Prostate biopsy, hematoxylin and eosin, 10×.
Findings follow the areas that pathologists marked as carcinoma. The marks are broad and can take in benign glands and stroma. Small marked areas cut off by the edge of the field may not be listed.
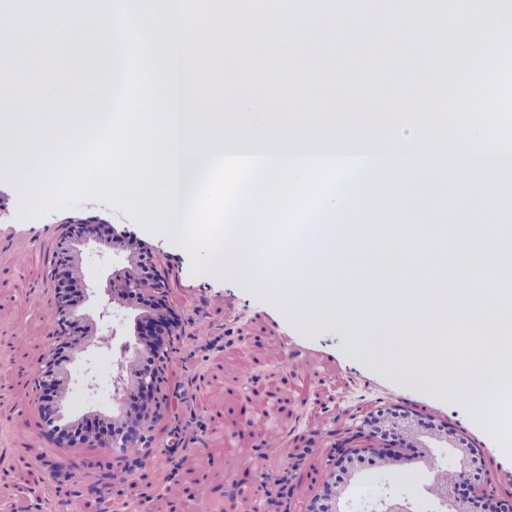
Benign prostatic tissue; no carcinoma.